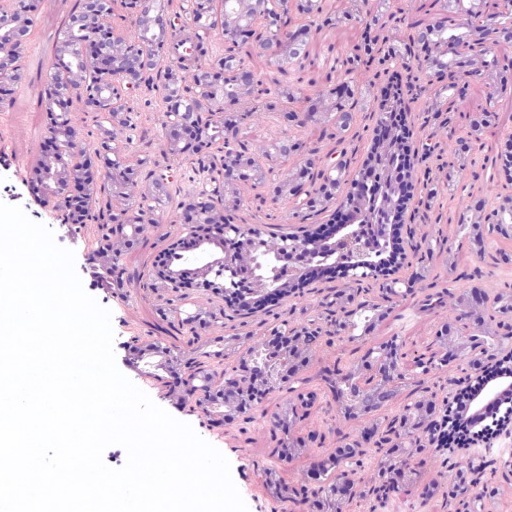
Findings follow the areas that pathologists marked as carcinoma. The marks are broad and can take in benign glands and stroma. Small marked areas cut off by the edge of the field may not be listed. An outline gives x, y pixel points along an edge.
Prostate tissue from a needle core, H&E.
Adenocarcinoma, Gleason pattern 4 in about 85% of the tissue.
Pattern 4:
0,157 117,309 193,223 296,235 326,213 401,37 456,0 0,0
511,0 463,0 406,46 419,141 394,276 331,278 246,321 179,291 129,345 259,511 511,511 511,454 432,456 441,406 511,334